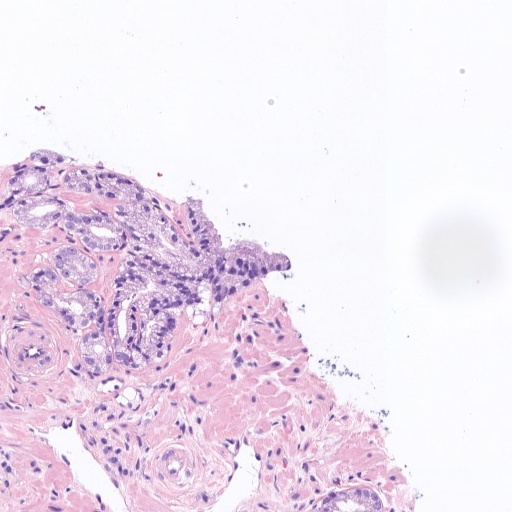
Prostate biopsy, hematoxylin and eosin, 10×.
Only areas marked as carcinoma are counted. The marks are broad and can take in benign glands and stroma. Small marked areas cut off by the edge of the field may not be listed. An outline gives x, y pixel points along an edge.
Adenocarcinoma, Gleason pattern 3 in about 40% of the tissue.
Pattern 3:
0,163 0,278 44,298 95,381 132,361 168,372 215,309 291,276 284,250 225,239 200,196 48,146
283,510 342,511 343,505 351,505 352,511 404,511 383,490 378,490 368,482 362,482 359,479 343,479 330,482 318,489 303,493